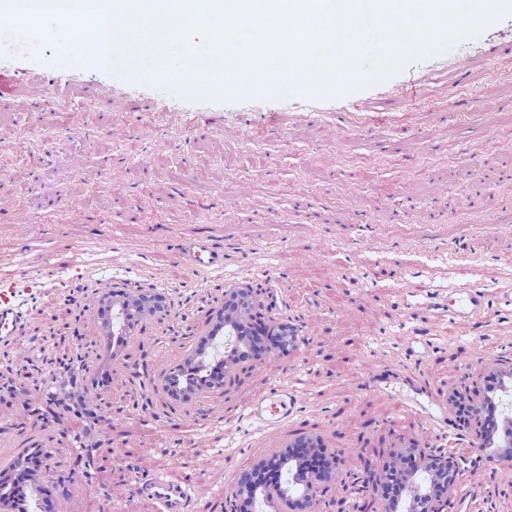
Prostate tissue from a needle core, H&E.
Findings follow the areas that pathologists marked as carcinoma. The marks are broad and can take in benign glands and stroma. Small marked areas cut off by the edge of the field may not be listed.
Benign prostatic tissue; no carcinoma.